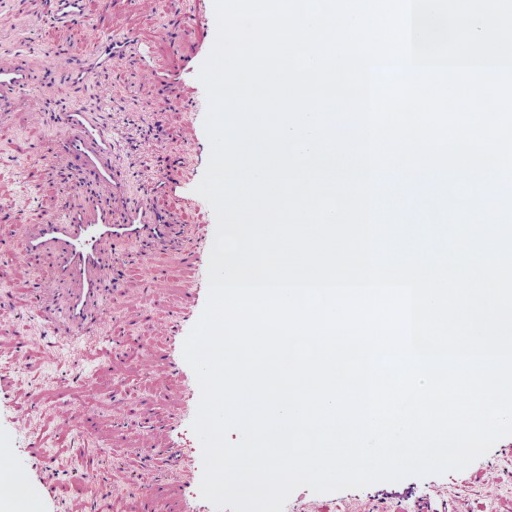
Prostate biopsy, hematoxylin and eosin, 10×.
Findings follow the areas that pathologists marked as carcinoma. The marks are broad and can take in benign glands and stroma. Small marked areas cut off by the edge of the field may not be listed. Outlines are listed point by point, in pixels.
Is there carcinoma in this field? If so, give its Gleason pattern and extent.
No carcinoma. Benign prostate.